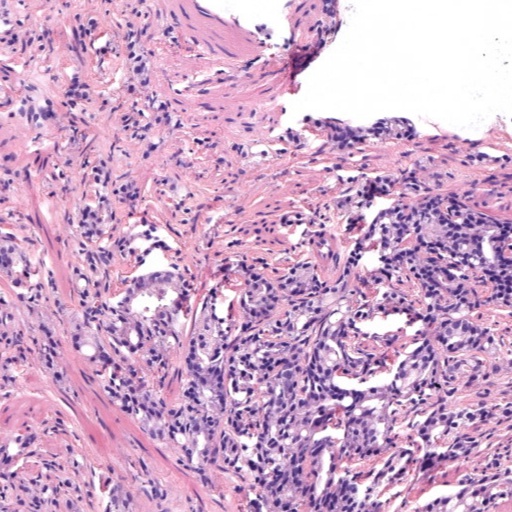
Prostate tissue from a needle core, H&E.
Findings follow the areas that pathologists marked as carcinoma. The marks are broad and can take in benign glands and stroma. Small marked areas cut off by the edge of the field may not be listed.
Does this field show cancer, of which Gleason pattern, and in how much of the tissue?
Yes: adenocarcinoma, Gleason pattern 4.
Pattern 4 in under 5% of the tissue.